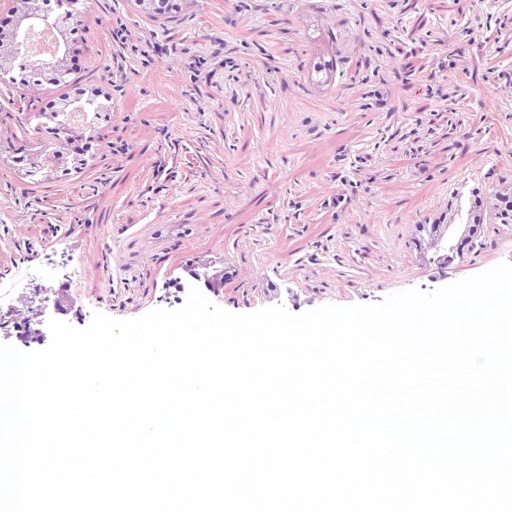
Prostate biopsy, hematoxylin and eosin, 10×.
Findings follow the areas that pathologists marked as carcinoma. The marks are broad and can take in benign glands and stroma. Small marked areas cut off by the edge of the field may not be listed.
Diagnosis: prostatic adenocarcinoma
Gleason pattern 3: about 75% of the tissue